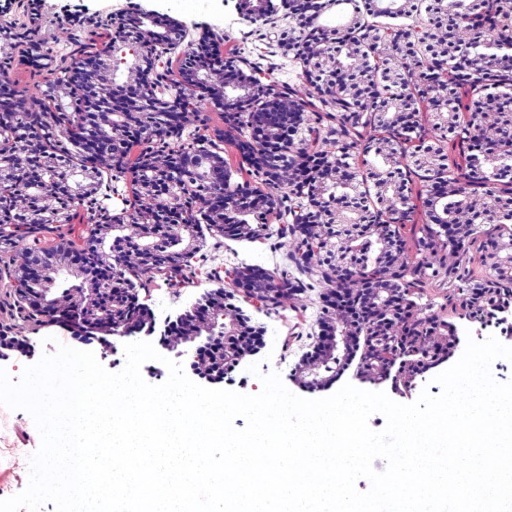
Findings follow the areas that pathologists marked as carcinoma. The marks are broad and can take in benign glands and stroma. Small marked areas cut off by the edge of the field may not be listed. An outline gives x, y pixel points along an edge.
Prostate tissue from a needle core, H&E.
Adenocarcinoma, Gleason pattern 4 in about 70% of the tissue.
Cribriform pattern: absent.
Pattern 4:
0,0 0,345 56,325 147,335 163,281 214,245 278,235 323,160 319,110 199,18
424,0 329,39 318,102 358,150 368,231 400,248 400,287 421,310 490,316 511,305 511,0